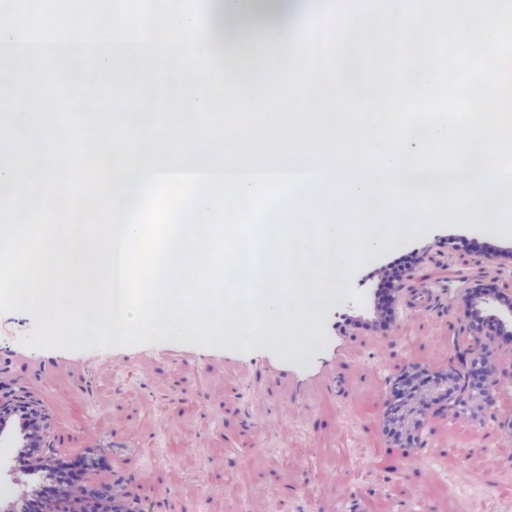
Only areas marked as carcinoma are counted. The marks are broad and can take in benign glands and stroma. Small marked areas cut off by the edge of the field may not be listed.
Prostate tissue from a needle core, H&E.
No carcinoma. Benign prostate.